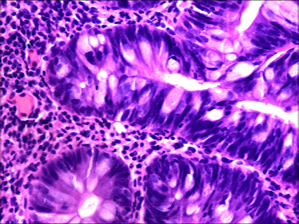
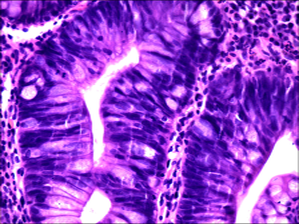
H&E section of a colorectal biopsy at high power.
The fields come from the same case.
The findings are those of high-grade dysplasia (intraepithelial neoplasia).